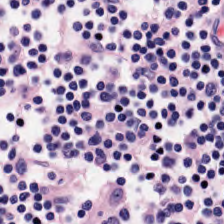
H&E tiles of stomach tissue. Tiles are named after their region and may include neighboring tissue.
Region of lymphocyte aggregate.
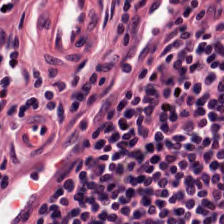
Region of lymphocyte aggregate.